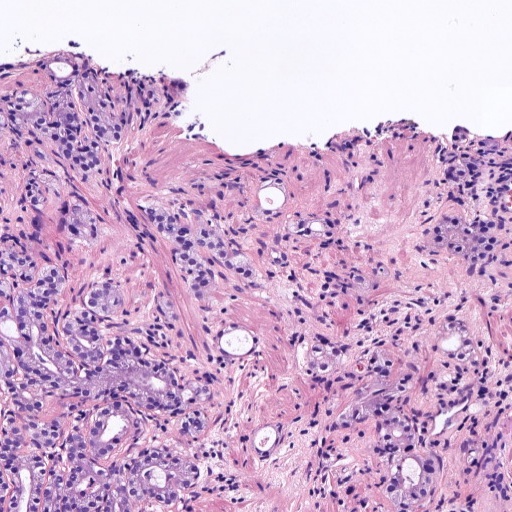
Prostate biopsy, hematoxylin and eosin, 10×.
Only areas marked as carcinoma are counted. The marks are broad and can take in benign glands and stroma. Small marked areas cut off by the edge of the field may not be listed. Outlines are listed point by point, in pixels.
Adenocarcinoma of the prostate, Gleason pattern 4 in about 40% of the tissue.
Cribriform pattern: absent.
Pattern 4:
(42, 54) (44, 92) (0, 90) (0, 144) (17, 155) (0, 207) (0, 511) (159, 506) (193, 484) (183, 458) (204, 437) (198, 411) (216, 373) (259, 353) (240, 319) (190, 329) (176, 307) (209, 309) (220, 272) (263, 277) (205, 216) (191, 237) (181, 204) (142, 191) (133, 238) (96, 220) (85, 200) (96, 150) (123, 143) (129, 118) (111, 82)
(335, 406) (325, 424) (328, 431) (380, 428) (380, 439) (388, 448) (382, 494) (391, 511) (413, 511) (429, 499) (439, 478) (439, 459) (420, 446) (420, 435) (410, 416) (393, 406) (398, 397) (395, 388) (364, 391)